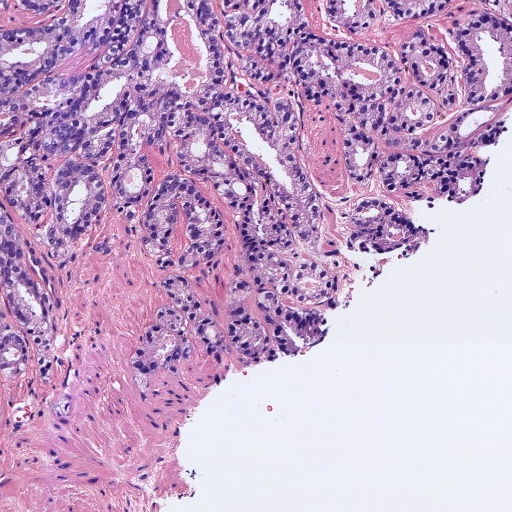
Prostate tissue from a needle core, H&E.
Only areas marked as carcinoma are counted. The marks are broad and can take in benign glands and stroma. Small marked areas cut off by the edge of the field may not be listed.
Prostatic adenocarcinoma, Gleason pattern 3 in nearly all of the tissue.